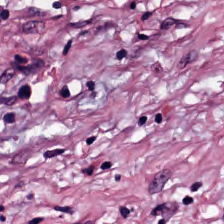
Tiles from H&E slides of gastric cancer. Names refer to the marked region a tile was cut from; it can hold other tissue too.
Tissue type: stroma.
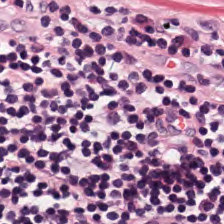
Tissue type: lymphocyte aggregate.
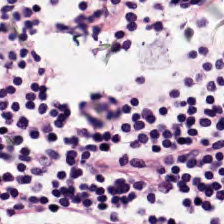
Tissue type: lymphocyte aggregate.
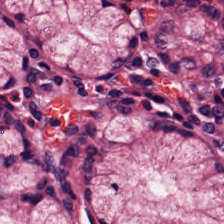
Tissue type: normal gastric mucosa.